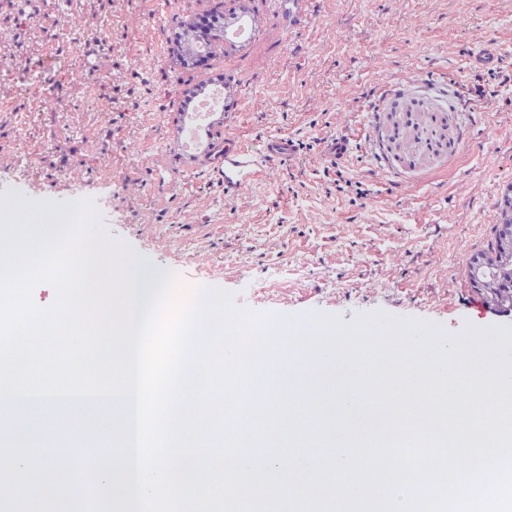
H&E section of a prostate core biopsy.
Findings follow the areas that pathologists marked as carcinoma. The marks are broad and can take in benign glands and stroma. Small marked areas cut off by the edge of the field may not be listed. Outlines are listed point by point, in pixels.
Adenocarcinoma, Gleason pattern 4 in about 5% of the tissue.
No cribriform glands.
Pattern 4:
(511, 152) (500, 154) (483, 172) (475, 236) (447, 263) (438, 282) (438, 302) (444, 306) (511, 312)